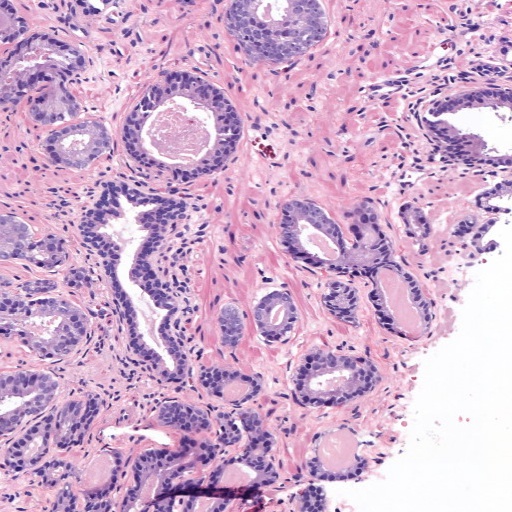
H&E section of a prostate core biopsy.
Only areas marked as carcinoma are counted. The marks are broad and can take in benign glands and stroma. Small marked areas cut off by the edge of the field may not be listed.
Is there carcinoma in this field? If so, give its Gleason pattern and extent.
Yes: adenocarcinoma of the prostate, Gleason pattern 3.
Pattern 3 in about 15% of the tissue.